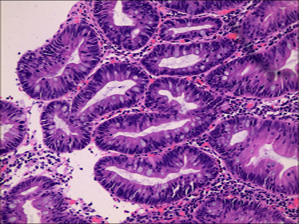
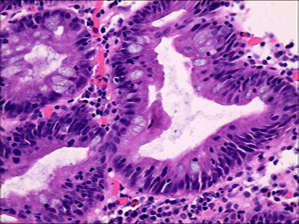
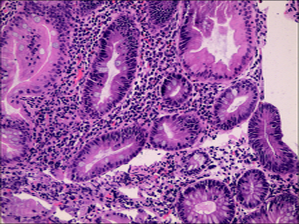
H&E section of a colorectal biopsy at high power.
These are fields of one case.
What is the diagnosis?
Low-grade intraepithelial neoplasia.